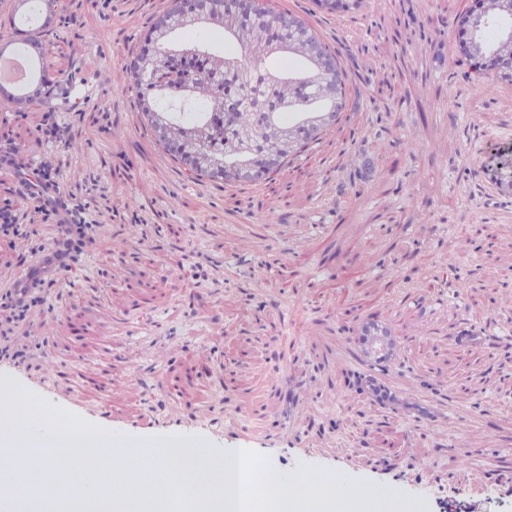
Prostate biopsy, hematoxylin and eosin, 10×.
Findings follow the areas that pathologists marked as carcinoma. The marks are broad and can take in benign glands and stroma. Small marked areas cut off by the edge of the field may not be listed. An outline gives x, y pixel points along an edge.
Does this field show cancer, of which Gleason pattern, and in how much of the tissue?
Yes: adenocarcinoma, Gleason patterns 4 and 3.
Pattern 4 in about 15% and pattern 3 in about 5% of the tissue.
Cribriform pattern: absent.
Pattern 4:
(134, 41) (134, 112) (160, 157) (192, 183) (267, 186) (351, 109) (331, 44) (290, 6) (170, 0)
Pattern 3:
(0, 0) (0, 101) (28, 112) (55, 89) (44, 44) (33, 36) (44, 26) (52, 0)
(366, 316) (360, 322) (356, 340) (354, 341) (354, 351) (360, 358) (367, 358) (373, 363) (375, 362) (378, 366) (381, 365) (383, 367) (378, 371) (380, 371) (389, 363) (389, 359) (398, 349) (400, 339) (399, 336) (387, 326) (383, 326)
(458, 1) (447, 26) (451, 47) (471, 69) (495, 73) (511, 82) (511, 0)
(507, 135) (479, 158) (477, 176) (483, 186) (511, 203) (511, 135)